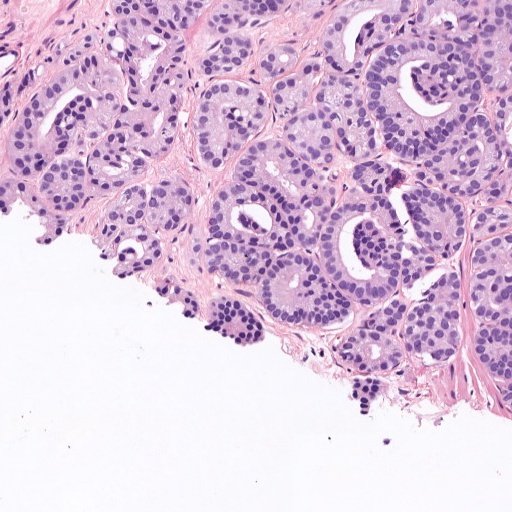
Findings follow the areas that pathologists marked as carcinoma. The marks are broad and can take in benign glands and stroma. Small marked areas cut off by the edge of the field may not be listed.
Prostate needle biopsy, H&E, 10×.
Diagnosis: adenocarcinoma
Gleason pattern 4: about 25% of the tissue
Gleason pattern 3: under 5% of the tissue
Cribriform pattern: absent.